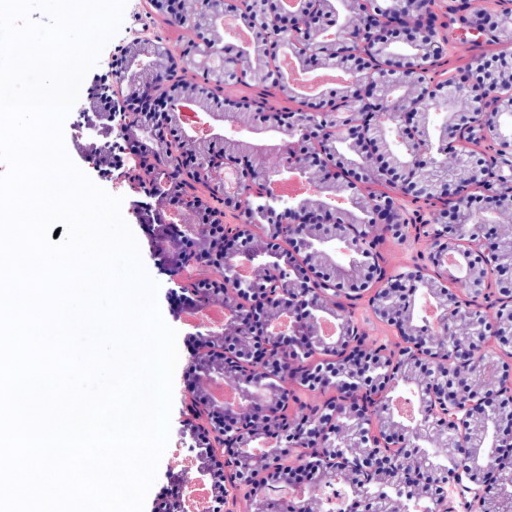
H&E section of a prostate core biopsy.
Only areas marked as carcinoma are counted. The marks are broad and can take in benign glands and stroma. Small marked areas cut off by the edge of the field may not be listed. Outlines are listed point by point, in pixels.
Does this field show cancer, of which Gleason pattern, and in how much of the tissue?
Yes: prostatic adenocarcinoma, Gleason pattern 4.
Pattern 4 in nearly all of the tissue.
Pattern 4:
144,1 104,140 170,241 204,378 152,511 511,511 511,0